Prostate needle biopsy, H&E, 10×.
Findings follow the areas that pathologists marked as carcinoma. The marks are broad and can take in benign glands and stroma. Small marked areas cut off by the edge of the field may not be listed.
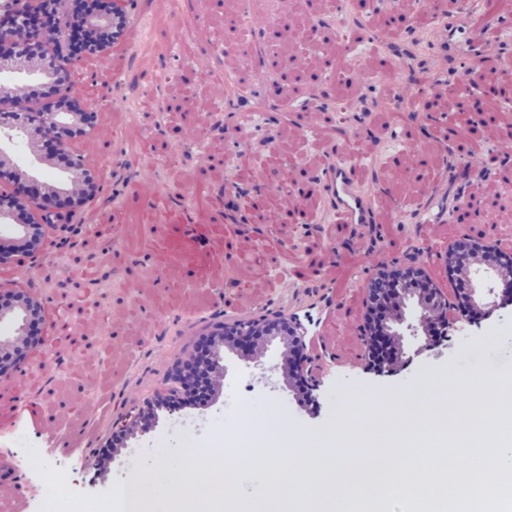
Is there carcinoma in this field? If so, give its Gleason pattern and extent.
No carcinoma. Benign prostate.